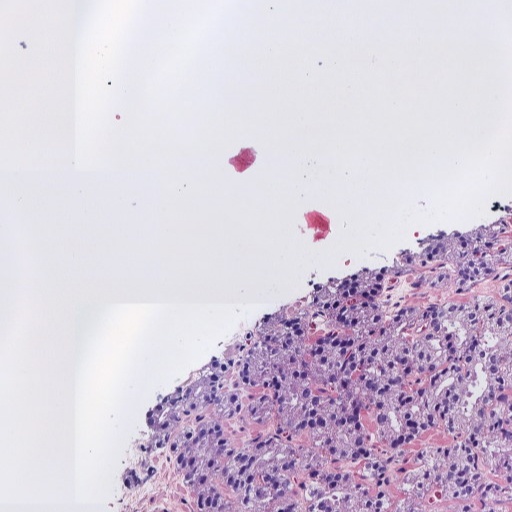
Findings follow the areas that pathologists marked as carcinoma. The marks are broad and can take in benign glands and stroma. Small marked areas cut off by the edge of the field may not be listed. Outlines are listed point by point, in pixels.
Prostate tissue from a needle core, H&E.
Prostatic adenocarcinoma, Gleason pattern 5 in nearly all of the tissue.
Pattern 5:
511,217 285,309 154,408 121,487 151,486 163,454 202,511 230,511 224,488 241,511 511,511